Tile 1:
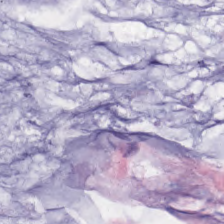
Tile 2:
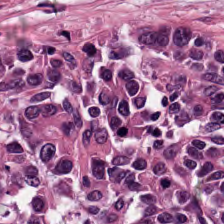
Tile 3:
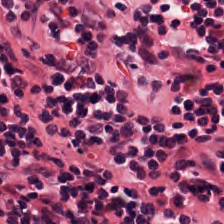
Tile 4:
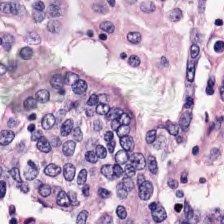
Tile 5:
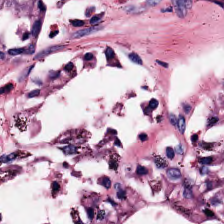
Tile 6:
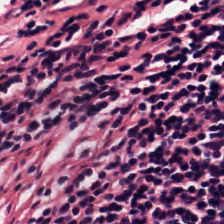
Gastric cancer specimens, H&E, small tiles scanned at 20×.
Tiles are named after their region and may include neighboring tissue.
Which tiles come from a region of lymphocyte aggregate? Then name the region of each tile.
Tiles 3 and 6.
Tile 1: mucus.
Tile 2: tumor epithelium.
Tile 3: lymphocyte aggregate.
Tile 4: tumor epithelium.
Tile 5: tumor epithelium.
Tile 6: lymphocyte aggregate.